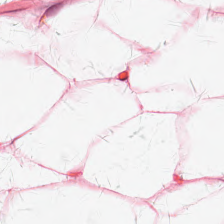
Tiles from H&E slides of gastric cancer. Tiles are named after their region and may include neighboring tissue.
Region of adipose tissue.
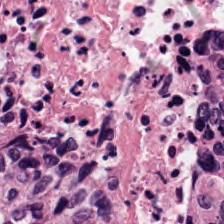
Region of debris.
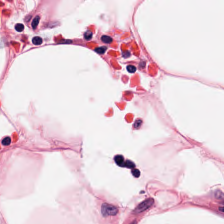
Region of adipose tissue.
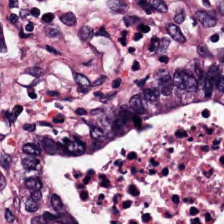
Region of tumor epithelium.